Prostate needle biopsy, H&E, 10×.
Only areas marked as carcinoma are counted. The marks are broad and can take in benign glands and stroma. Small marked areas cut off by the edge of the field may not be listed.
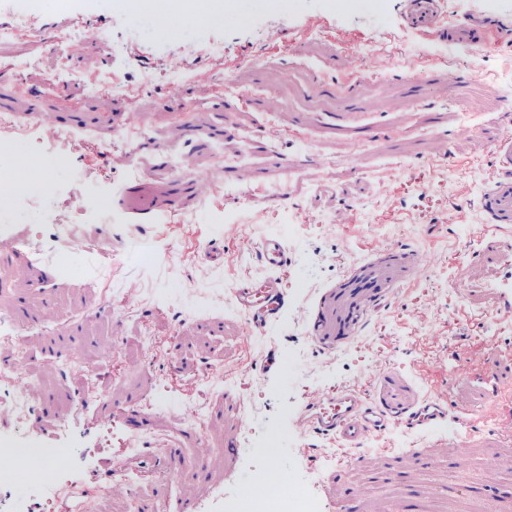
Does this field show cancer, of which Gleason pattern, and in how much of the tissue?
Benign prostatic tissue; no carcinoma.